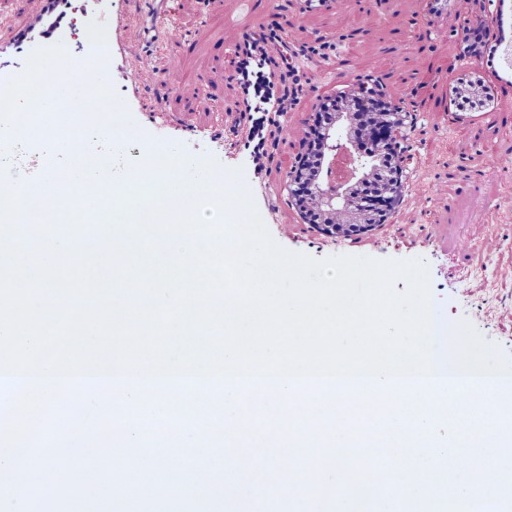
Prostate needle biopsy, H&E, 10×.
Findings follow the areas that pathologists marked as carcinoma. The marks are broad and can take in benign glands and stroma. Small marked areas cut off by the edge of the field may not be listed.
Benign prostatic tissue; no carcinoma.